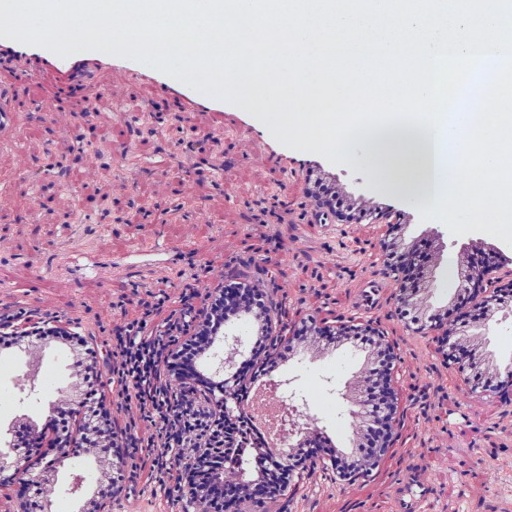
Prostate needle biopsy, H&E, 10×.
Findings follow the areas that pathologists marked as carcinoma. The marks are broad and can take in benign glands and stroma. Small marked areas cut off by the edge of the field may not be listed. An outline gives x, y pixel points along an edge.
Benign prostatic tissue; no carcinoma.